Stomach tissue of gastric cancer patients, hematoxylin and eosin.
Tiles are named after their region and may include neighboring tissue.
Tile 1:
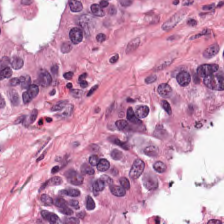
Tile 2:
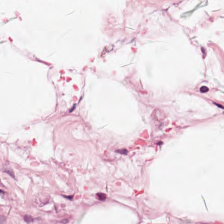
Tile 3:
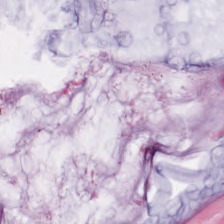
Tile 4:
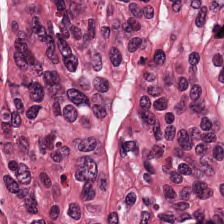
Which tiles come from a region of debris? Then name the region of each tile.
None of them.
Tile 1: tumor epithelium.
Tile 2: adipose tissue.
Tile 3: mucus.
Tile 4: tumor epithelium.